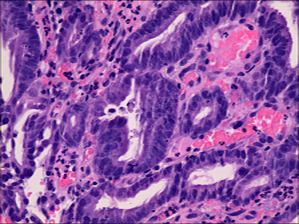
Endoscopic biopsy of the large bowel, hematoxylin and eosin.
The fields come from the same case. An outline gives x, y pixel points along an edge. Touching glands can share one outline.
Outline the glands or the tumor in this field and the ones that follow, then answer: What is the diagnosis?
Tumor epithelium in the picture above:
0,0 0,37 15,58 12,96 0,99 0,215 24,218 20,184 49,144 38,209 53,212 55,155 87,125 95,175 60,223 137,223 173,196 245,205 298,178 298,66 289,62 286,21 266,0 153,0 148,20 116,47 114,80 59,123 36,75 31,5; excluding 256,30 262,47 261,58 249,72 234,78 233,83 238,83 258,106 269,106 282,114 281,127 275,136 251,146 231,144 222,151 211,149 198,156 169,157 175,128 197,137 226,118 228,101 218,86 212,86 179,105 180,86 166,74 194,58 192,40 224,15
59,0 57,6 62,12 57,54 67,64 75,62 80,70 99,67 102,49 92,7 84,0
298,200 296,200 283,213 277,213 272,218 270,223 290,223 296,216 298,216
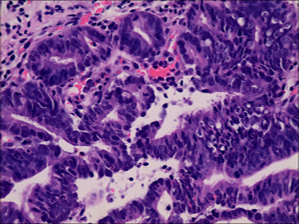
Tumor epithelium in the picture above:
298,0 192,0 188,31 177,40 184,73 197,90 226,95 212,110 186,115 182,128 160,138 157,121 129,137 131,123 154,99 142,77 128,76 88,106 75,130 50,88 112,52 152,61 164,44 158,15 135,11 114,32 89,23 69,25 37,43 27,58 33,77 0,82 0,198 46,166 51,178 36,184 21,205 0,202 0,223 85,223 84,205 76,198 78,177 111,176 145,165 148,156 173,155 180,163 173,175 153,182 143,198 99,223 215,223 239,216 252,223 298,223 298,171 270,174 250,187 238,178 298,151; excluding 49,133 55,133 73,145 86,145 89,147 89,149 86,152 67,152 58,145 52,143 51,136
Adenocarcinoma.